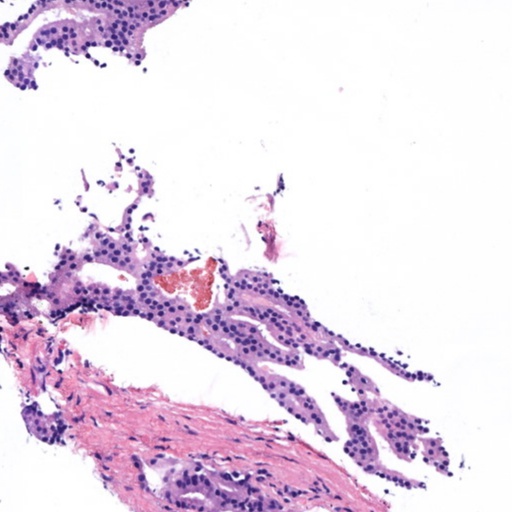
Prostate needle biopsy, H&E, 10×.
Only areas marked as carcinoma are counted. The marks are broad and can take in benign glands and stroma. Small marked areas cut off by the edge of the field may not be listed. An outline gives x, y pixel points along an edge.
Adenocarcinoma, Gleason pattern 4 in under 5% of the tissue.
Cribriform pattern: absent.
Pattern 4:
(64, 2) (98, 16) (154, 23) (167, 17) (185, 0) (64, 0)